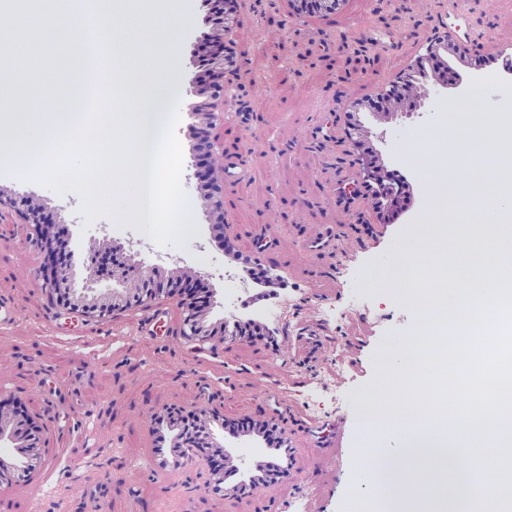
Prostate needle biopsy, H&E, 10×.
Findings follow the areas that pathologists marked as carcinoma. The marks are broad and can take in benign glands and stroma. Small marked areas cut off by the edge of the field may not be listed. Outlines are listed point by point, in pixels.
No carcinoma. Benign prostate.